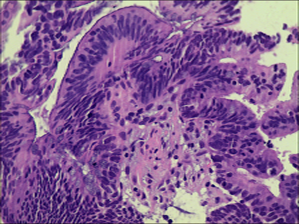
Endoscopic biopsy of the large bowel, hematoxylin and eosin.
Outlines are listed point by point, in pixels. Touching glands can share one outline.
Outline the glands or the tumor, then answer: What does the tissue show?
Tumor epithelium:
37,0 41,19 25,35 18,60 0,63 3,220 143,223 131,207 122,206 120,150 110,147 114,136 105,133 94,109 110,86 130,77 141,83 142,102 169,92 184,116 205,121 214,150 211,185 239,199 213,210 206,223 298,223 298,175 281,173 279,152 257,133 259,127 274,138 298,130 298,71 290,98 278,100 285,65 258,63 274,42 261,32 247,37 222,27 239,19 237,0 159,0 160,9 173,17 201,18 171,38 171,28 146,7 128,6 100,18 68,64 49,131 35,140 28,111 48,97 61,54 82,23 106,5 106,0
Adenocarcinoma.